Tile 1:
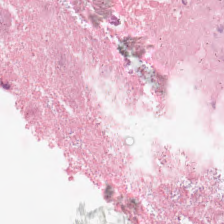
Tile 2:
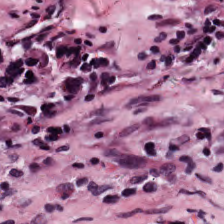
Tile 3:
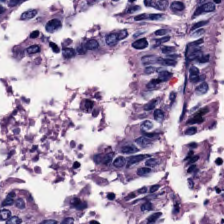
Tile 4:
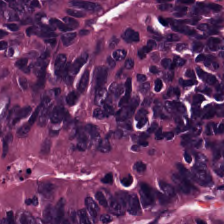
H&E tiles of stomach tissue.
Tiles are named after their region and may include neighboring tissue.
Tile 1: debris.
Tile 2: stroma.
Tile 3: tumor epithelium.
Tile 4: tumor epithelium.